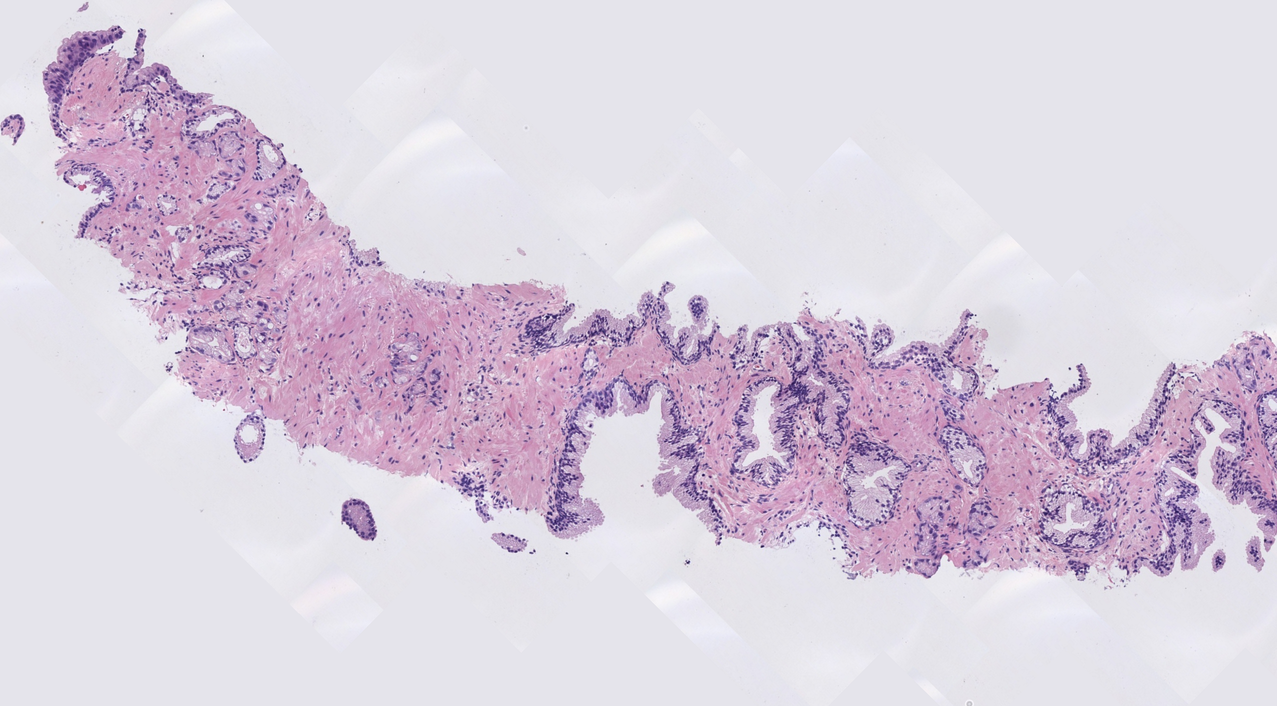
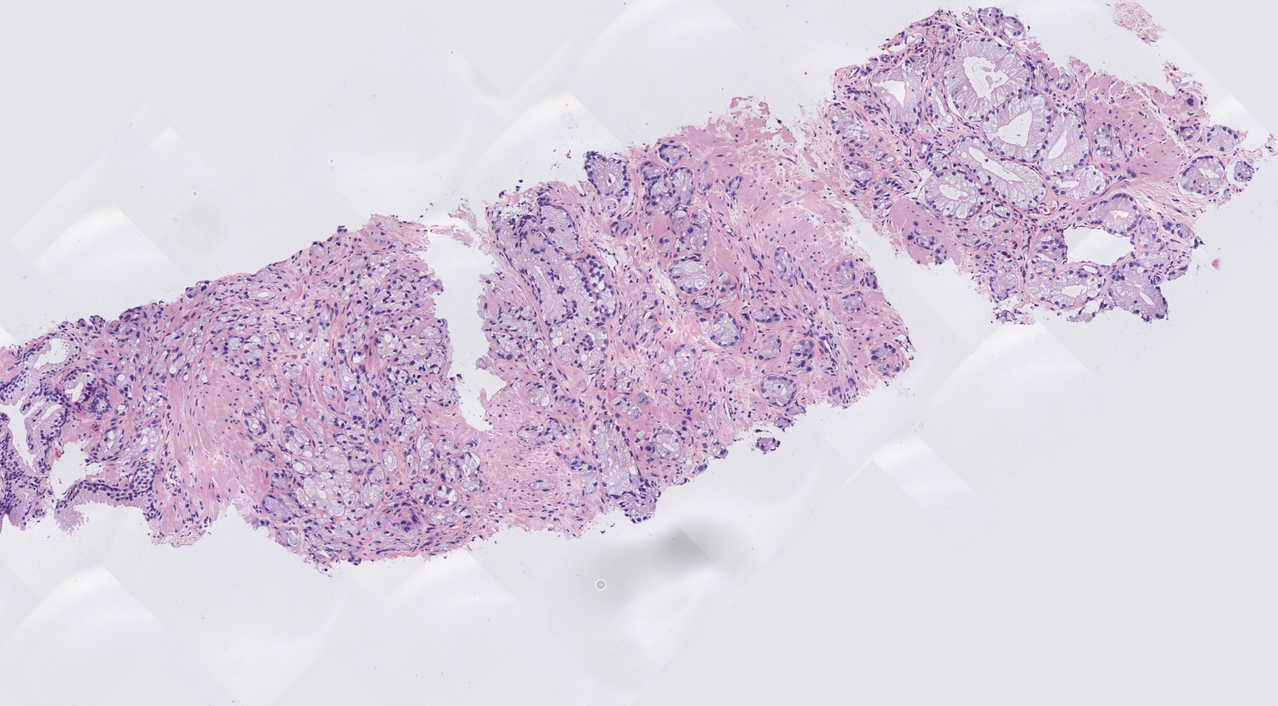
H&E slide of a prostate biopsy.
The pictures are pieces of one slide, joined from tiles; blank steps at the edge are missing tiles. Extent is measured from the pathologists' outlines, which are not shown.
Prostatic adenocarcinoma, Gleason score 4+3=7, grade group 3.
Carcinoma involves about 35% of the tissue.
Pattern 4 makes up about 85% of the tumor.